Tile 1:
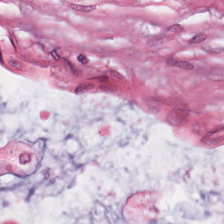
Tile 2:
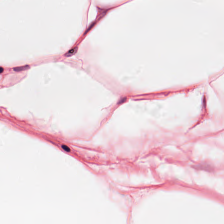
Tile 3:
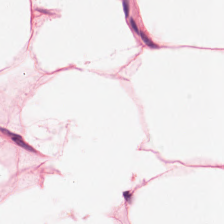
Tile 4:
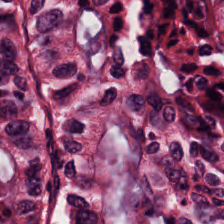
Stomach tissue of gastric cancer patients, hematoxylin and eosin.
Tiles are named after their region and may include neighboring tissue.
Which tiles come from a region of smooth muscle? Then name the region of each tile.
None of them.
Tile 1: mucin.
Tile 2: adipose tissue.
Tile 3: adipose tissue.
Tile 4: tumor epithelium.